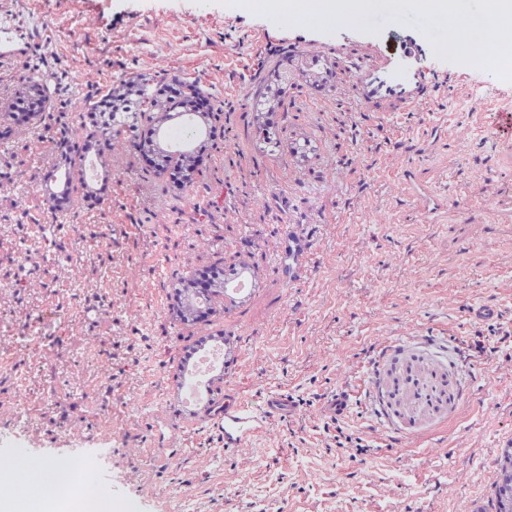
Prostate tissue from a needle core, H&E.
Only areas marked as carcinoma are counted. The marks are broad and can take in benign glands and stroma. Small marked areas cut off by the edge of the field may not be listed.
Adenocarcinoma, Gleason pattern 4 in under 5% of the tissue.